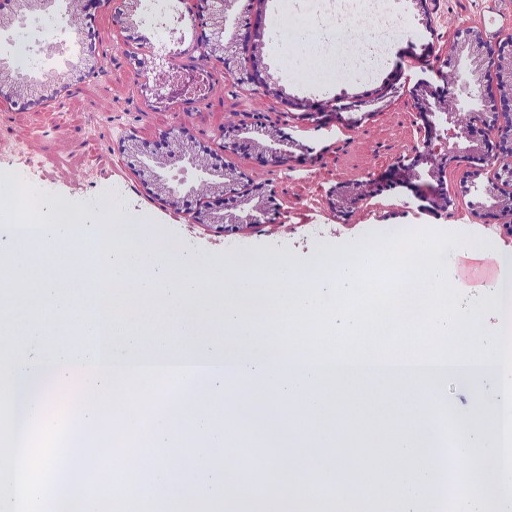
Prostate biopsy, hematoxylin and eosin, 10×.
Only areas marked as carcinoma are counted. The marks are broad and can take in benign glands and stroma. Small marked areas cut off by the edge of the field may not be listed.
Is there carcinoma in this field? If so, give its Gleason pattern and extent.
Yes: adenocarcinoma of the prostate, Gleason pattern 3.
Pattern 3 in about 80% of the tissue.